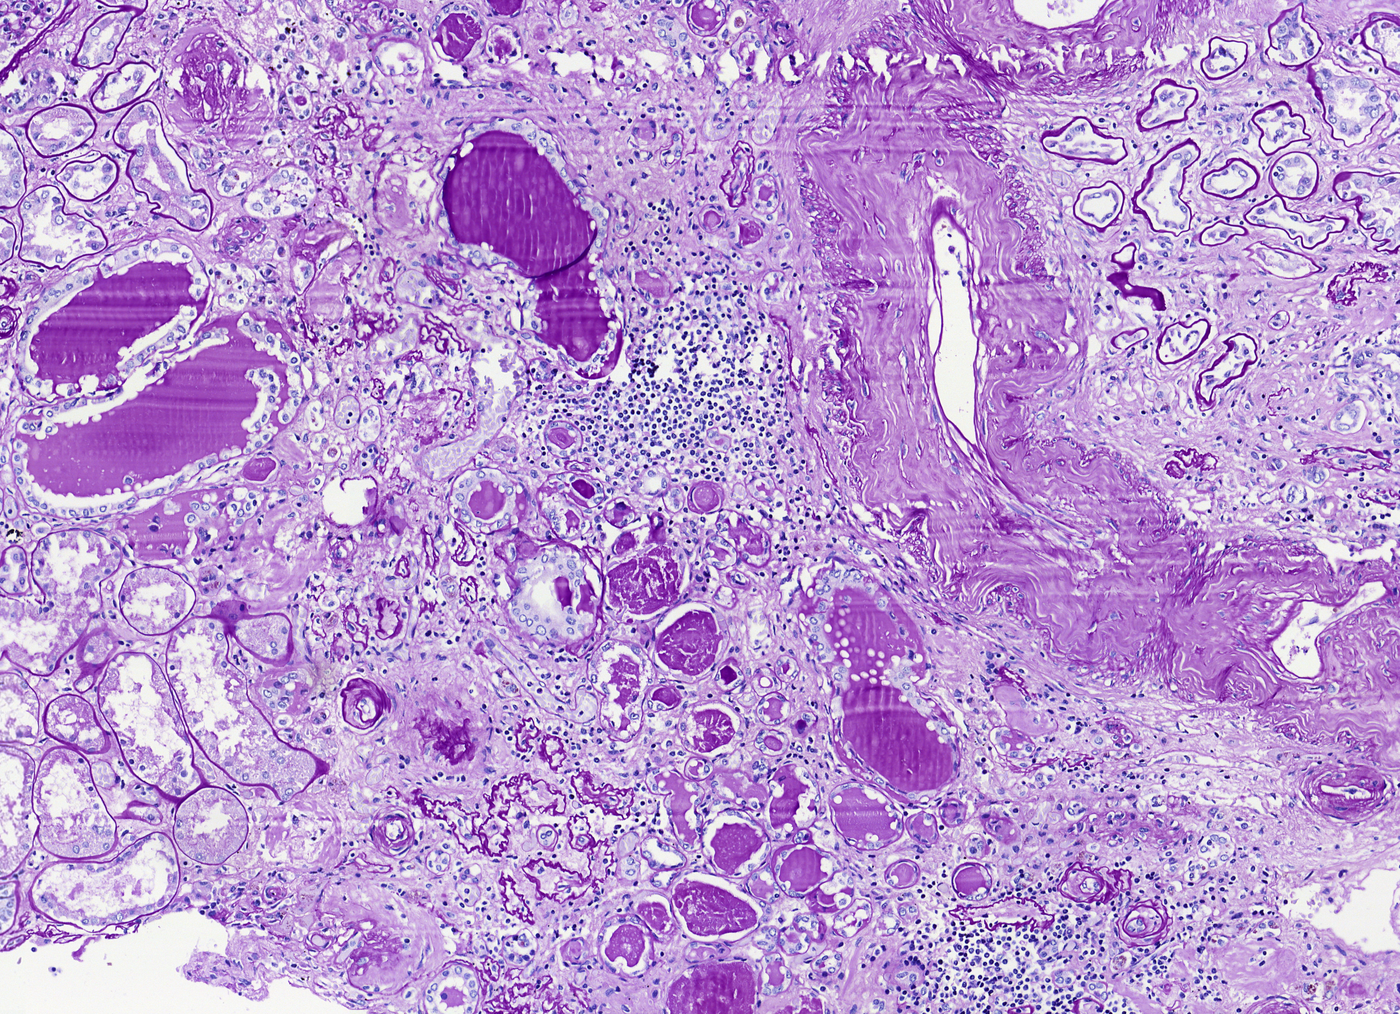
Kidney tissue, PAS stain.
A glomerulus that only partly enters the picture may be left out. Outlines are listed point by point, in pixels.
3 glomeruli: 1 non-sclerosed and 2 sclerotic.
Non-sclerosed:
- 329,884 315,906 314,945 370,992 406,988 432,962 421,919 401,893 366,883
Sclerotic:
- 187,23 174,39 161,71 163,108 171,125 185,140 221,148 258,147 276,115 271,77 254,53 221,24 205,17
- 1394,786 1380,764 1358,761 1319,767 1299,781 1309,804 1331,815 1353,819 1378,806